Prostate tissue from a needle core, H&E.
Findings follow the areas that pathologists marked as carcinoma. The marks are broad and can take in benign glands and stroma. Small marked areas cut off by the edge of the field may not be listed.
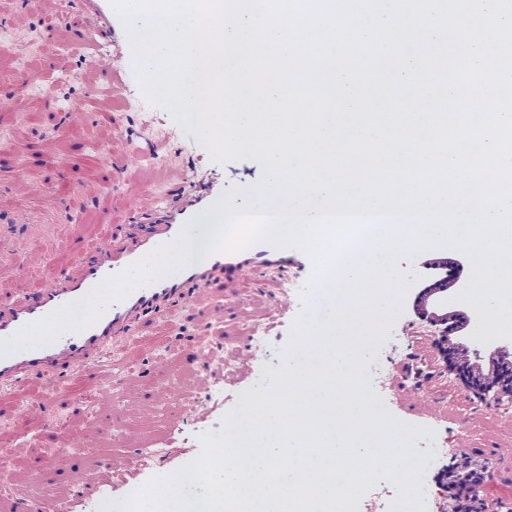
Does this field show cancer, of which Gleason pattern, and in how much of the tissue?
Benign prostatic tissue; no carcinoma.